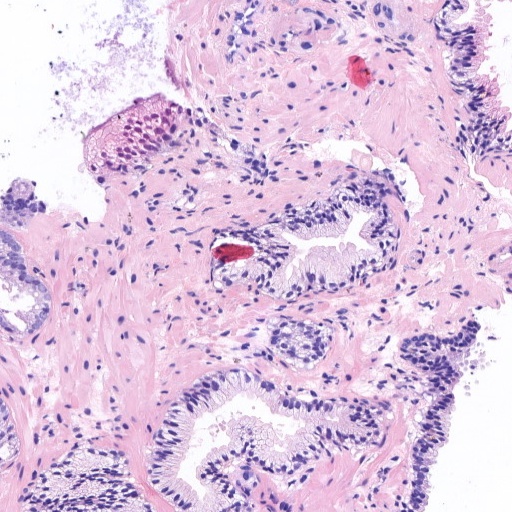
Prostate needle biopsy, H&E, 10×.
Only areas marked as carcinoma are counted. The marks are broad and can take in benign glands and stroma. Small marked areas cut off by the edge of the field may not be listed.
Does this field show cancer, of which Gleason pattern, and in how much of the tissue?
Yes: adenocarcinoma of the prostate, Gleason pattern 3.
Pattern 3 in under 5% of the tissue.